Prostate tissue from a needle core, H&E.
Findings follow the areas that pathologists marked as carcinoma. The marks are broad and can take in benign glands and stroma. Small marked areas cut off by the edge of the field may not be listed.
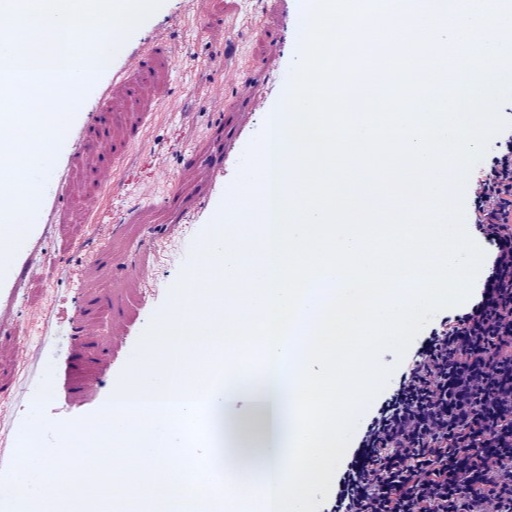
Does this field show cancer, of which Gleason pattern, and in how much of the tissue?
Yes: prostatic adenocarcinoma, Gleason pattern 5.
Pattern 5 in about 20% of the tissue.